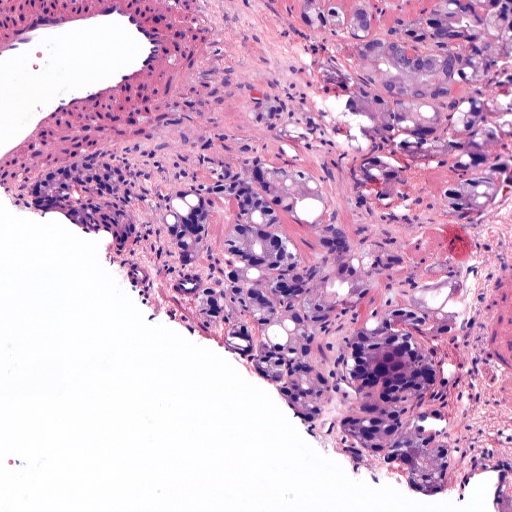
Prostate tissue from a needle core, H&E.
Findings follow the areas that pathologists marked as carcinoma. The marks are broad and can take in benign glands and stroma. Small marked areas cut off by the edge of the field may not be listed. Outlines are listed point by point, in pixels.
Adenocarcinoma, Gleason pattern 5 in under 5% of the tissue.
Pattern 5:
297,6 298,23 311,31 319,31 323,27 329,32 346,32 353,40 367,39 375,31 371,32 372,6 374,0 359,0 359,6 351,9 349,19 345,25 341,9 334,3 327,4 323,11 320,11 318,7 309,0 301,0